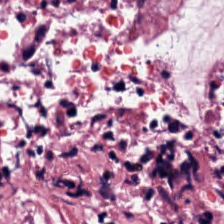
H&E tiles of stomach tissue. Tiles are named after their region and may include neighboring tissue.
Tissue class: debris.